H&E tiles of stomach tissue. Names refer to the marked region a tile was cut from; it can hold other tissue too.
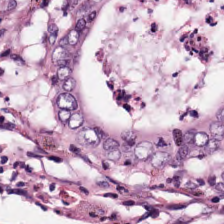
Tumor epithelium.
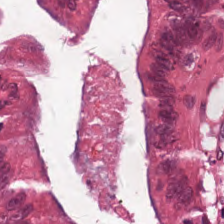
Tumor epithelium.